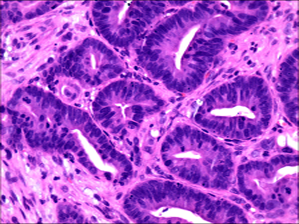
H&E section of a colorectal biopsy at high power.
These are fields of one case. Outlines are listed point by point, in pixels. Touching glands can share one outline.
Tumor epithelium in the picture above:
0,28 47,12 62,0 0,0
0,106 0,149 7,158 13,151 31,146 78,162 96,177 117,182 131,174 126,156 90,116 29,84 19,87
120,60 101,41 87,37 74,48 62,51 56,60 48,58 37,70 39,82 52,91 57,82 54,75 72,76 94,84 119,73
58,203 58,223 97,223 93,216 89,219 86,218 76,206 64,200
92,14 96,31 109,43 123,46 142,38 145,24 165,8 190,0 95,0
121,78 98,93 92,109 99,112 105,131 124,134 129,121 140,122 144,116 157,112 163,102 150,86
96,195 99,204 95,206 111,223 128,223 124,216 114,209 105,200
124,202 134,223 246,223 236,205 170,181 139,183
266,0 198,0 193,8 164,17 135,50 138,65 168,87 183,92 197,88 222,48 221,36 260,23 267,14
166,136 161,155 172,173 216,189 229,187 233,171 228,145 192,125 176,127
238,76 234,82 214,88 203,96 195,120 202,127 213,128 227,138 249,139 261,134 267,127 271,110 270,94 264,79
298,155 275,155 267,162 248,162 238,172 240,190 261,209 278,207 290,193 289,177 298,172
281,64 280,84 277,89 287,117 298,126 298,48
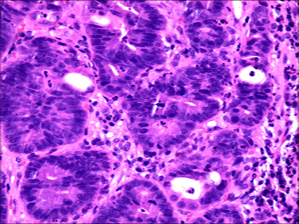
Tumor epithelium in the picture above:
28,214 48,221 76,219 107,192 112,179 107,158 89,147 109,145 109,138 84,140 72,154 35,153 86,134 86,112 80,101 92,91 87,66 98,71 99,88 109,105 96,115 105,122 124,112 130,117 128,128 144,151 138,171 152,175 154,157 168,154 197,121 222,111 232,121 252,125 267,113 275,79 267,69 281,41 298,42 298,0 288,0 285,17 276,6 276,18 268,13 265,0 259,0 249,19 247,47 240,51 234,69 236,89 229,93 222,88 230,84 224,48 234,43 234,31 220,18 221,0 187,0 185,27 177,29 189,37 191,46 180,50 172,63 182,56 194,58 196,52 205,55 195,66 165,73 146,89 140,86 142,78 180,43 174,34 160,35 165,19 144,0 88,0 86,34 73,48 17,30 26,18 57,27 60,6 55,0 0,0 0,54 21,52 0,72 0,123 9,148 29,156 19,181
0,171 0,223 6,223 7,200 4,195 5,176
92,222 177,223 177,220 172,215 164,194 147,180 133,180 118,188 119,194 114,202 95,207
163,179 171,200 189,209 218,200 232,179 240,188 250,187 240,196 228,196 243,203 243,210 223,205 194,223 298,223 298,134 287,135 280,154 271,158 267,147 271,133 266,130 264,152 255,158 247,153 252,144 249,130 225,130 211,121 207,125 212,152 232,155 236,168 228,171 219,158 202,157 192,146 176,154 184,165
285,67 284,77 288,82 284,92 285,101 288,105 298,106 298,73 292,67
Impression: colorectal adenocarcinoma.